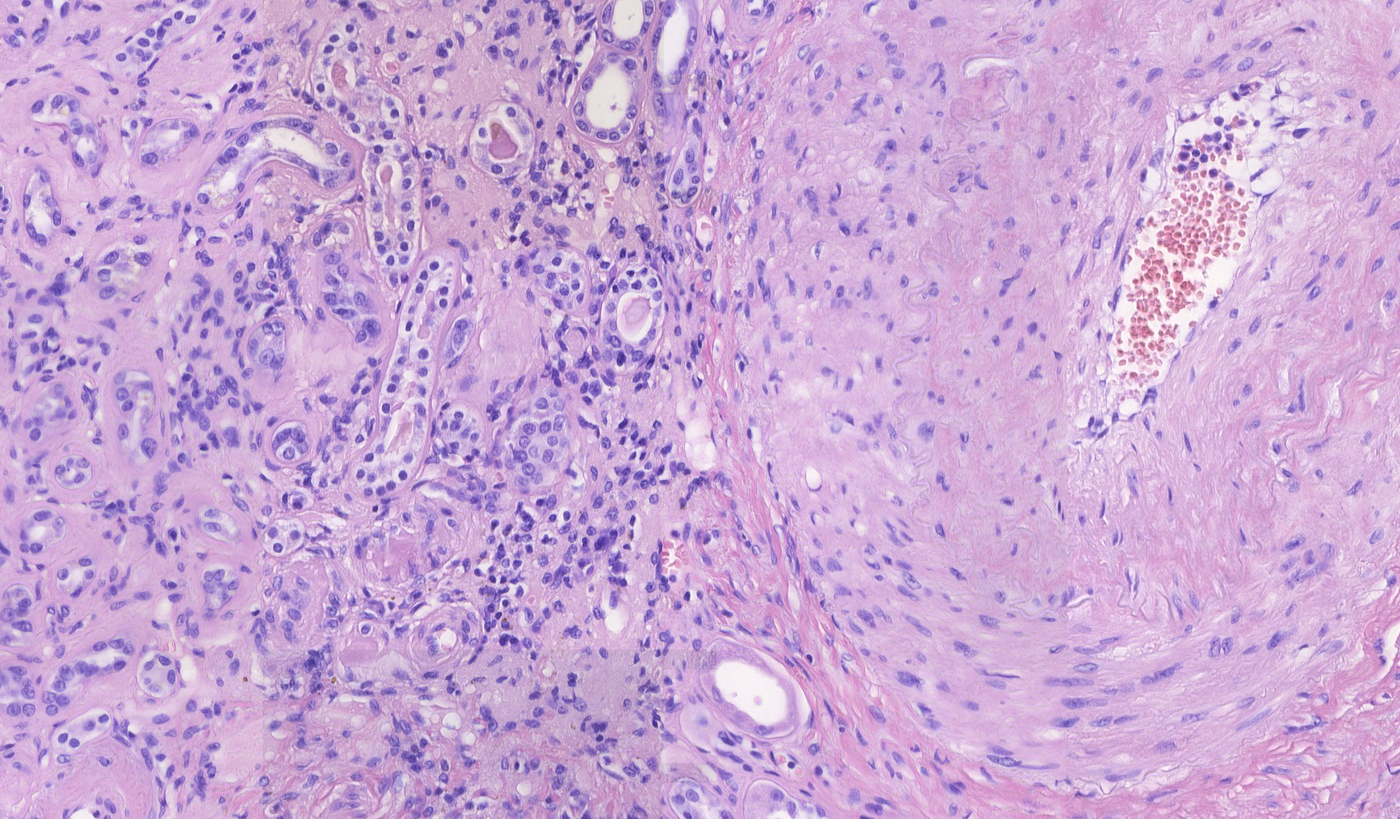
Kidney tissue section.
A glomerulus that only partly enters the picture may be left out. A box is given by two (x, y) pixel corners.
This field holds no glomerulus.